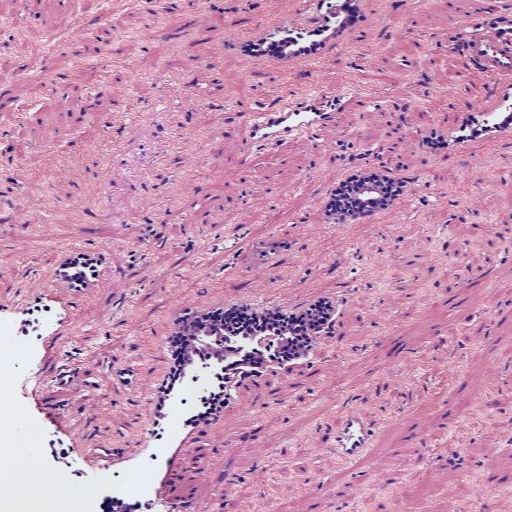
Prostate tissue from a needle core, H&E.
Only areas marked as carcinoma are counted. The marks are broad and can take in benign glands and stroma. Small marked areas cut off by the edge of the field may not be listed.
No carcinoma. Benign prostate.